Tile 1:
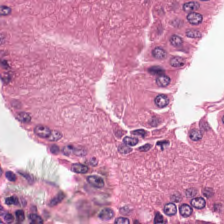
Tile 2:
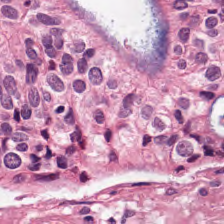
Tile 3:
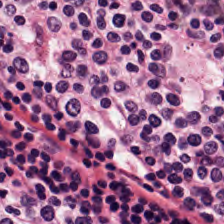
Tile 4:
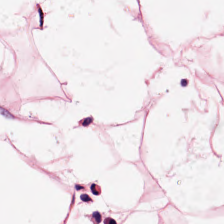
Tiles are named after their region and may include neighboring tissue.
Tiles from H&E slides of gastric cancer.
Tile 1: normal mucosa.
Tile 2: normal mucosa.
Tile 3: lymphocyte aggregate.
Tile 4: adipose tissue.